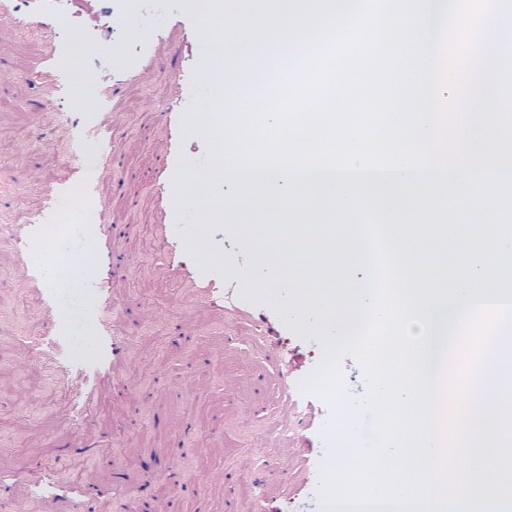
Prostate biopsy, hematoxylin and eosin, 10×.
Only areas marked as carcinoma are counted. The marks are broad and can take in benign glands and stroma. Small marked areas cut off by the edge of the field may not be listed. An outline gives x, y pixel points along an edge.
No carcinoma. Benign prostate.